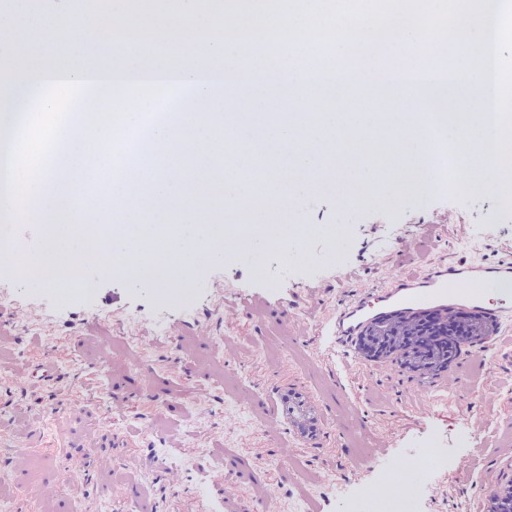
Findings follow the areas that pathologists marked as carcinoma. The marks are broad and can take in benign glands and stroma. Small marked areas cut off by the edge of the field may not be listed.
Prostate biopsy, hematoxylin and eosin, 10×.
Adenocarcinoma of the prostate, Gleason pattern 4 in about 10% of the tissue.